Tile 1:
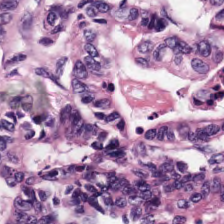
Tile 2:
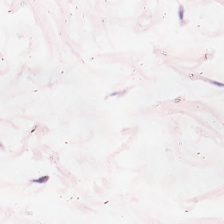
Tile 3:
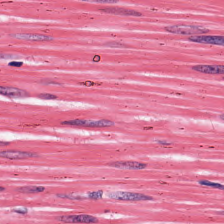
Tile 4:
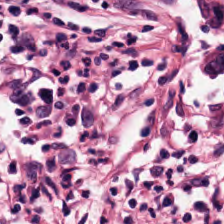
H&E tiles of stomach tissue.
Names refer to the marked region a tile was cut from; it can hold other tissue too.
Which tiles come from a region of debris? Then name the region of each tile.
None of them.
Tile 1: tumor epithelium.
Tile 2: mucin.
Tile 3: smooth muscle.
Tile 4: lymphocyte aggregate.